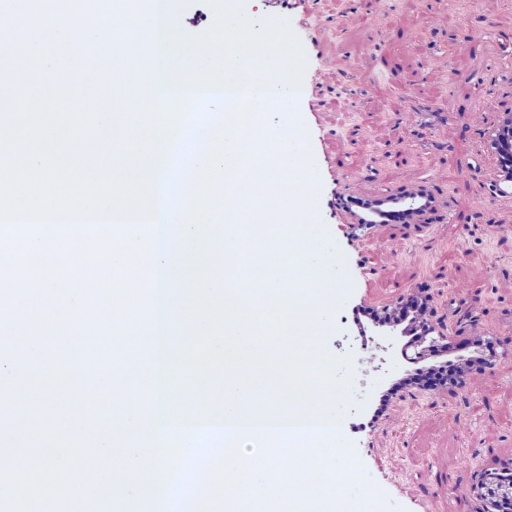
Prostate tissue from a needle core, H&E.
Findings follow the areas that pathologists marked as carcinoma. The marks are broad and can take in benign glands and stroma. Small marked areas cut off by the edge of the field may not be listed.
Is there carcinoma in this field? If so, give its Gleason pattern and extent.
Benign prostatic tissue; no carcinoma.